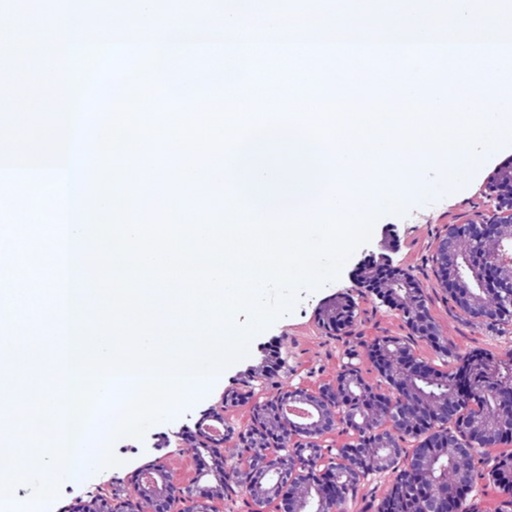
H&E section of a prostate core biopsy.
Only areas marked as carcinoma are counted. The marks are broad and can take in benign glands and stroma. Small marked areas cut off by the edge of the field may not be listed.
Diagnosis: adenocarcinoma of the prostate
Gleason pattern 3: nearly all of the tissue